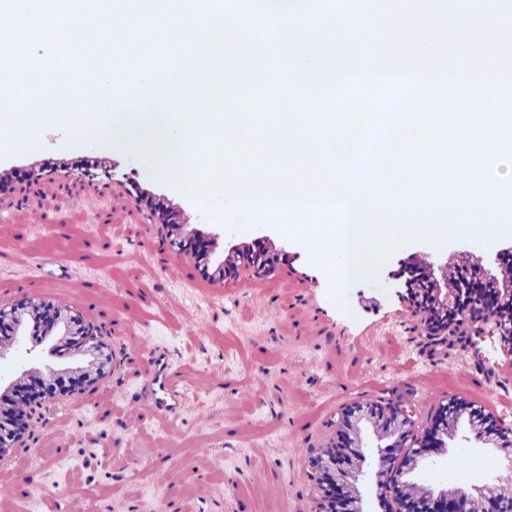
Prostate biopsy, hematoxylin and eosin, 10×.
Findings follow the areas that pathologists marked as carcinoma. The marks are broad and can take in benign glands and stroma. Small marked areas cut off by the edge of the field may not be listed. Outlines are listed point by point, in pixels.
No carcinoma. Benign prostate.